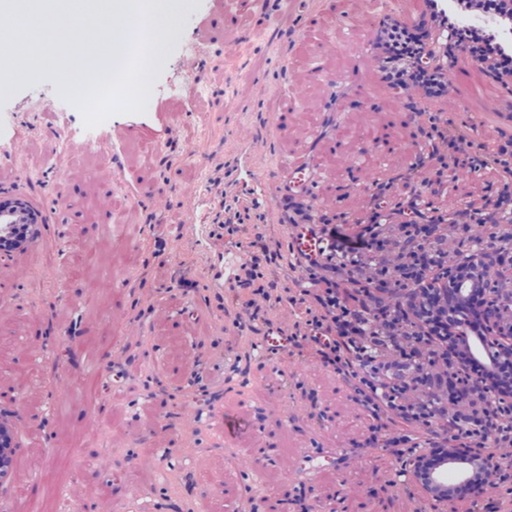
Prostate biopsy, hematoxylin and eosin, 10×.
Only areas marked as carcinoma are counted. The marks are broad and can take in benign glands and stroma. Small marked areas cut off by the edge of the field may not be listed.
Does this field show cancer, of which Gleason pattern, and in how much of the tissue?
No carcinoma. Benign prostate.